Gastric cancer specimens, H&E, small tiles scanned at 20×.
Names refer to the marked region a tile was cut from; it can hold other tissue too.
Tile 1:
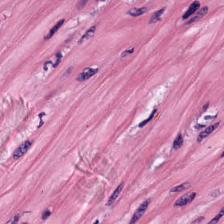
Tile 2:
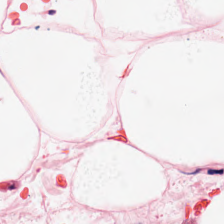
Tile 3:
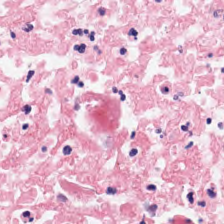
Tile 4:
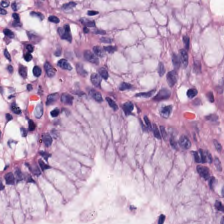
Tile 1: muscle.
Tile 2: adipose tissue.
Tile 3: debris.
Tile 4: normal mucosa.